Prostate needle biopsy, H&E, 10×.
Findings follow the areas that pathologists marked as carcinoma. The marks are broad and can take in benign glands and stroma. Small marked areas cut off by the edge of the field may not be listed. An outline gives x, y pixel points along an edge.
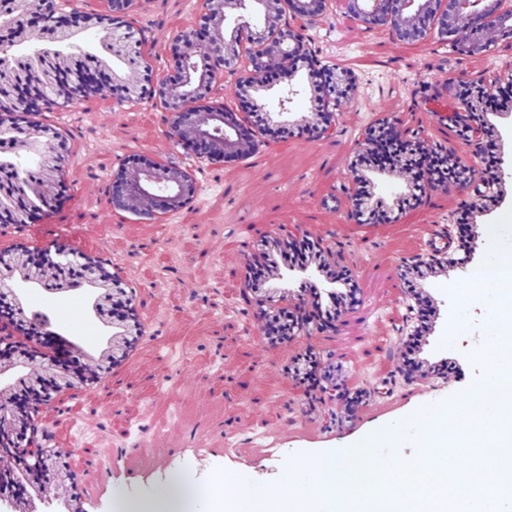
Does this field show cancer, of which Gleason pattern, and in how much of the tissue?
Yes: adenocarcinoma, Gleason pattern 3.
Pattern 3 in about 15% of the tissue.
Pattern 3:
110,205 143,225 172,228 215,208 270,160 268,135 224,84 249,71 256,52 283,27 340,22 396,62 461,72 511,54 511,0 207,0 169,48 140,133 114,156 107,175